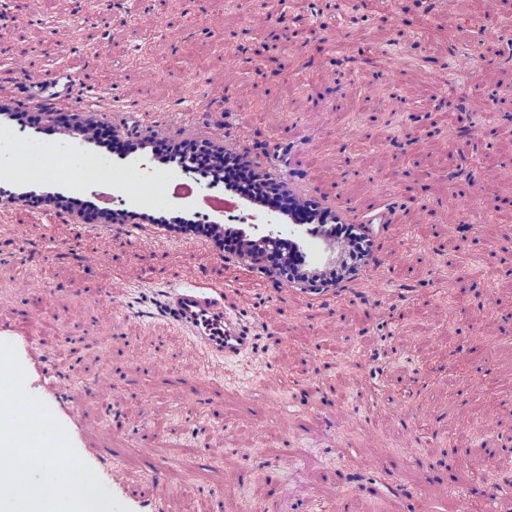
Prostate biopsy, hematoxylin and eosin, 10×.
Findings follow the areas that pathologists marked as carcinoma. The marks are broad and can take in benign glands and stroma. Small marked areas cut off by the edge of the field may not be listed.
Benign prostatic tissue; no carcinoma.